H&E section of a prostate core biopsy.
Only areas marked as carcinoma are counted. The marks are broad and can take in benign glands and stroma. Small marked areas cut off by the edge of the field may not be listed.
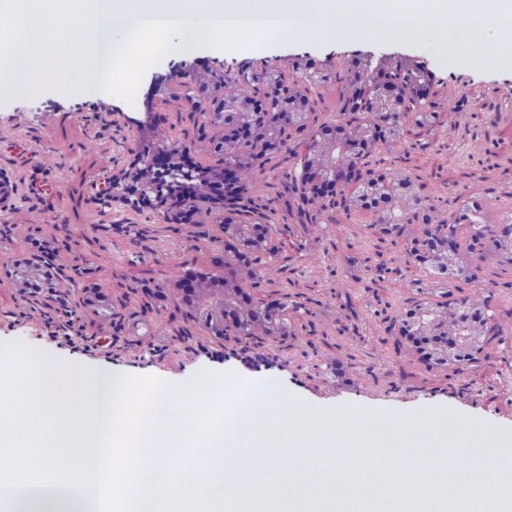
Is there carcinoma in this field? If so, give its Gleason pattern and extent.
Yes: adenocarcinoma, Gleason patterns 4 and 5.
Pattern 4 in about 30% and pattern 5 in about 20% of the tissue.
No cribriform glands.